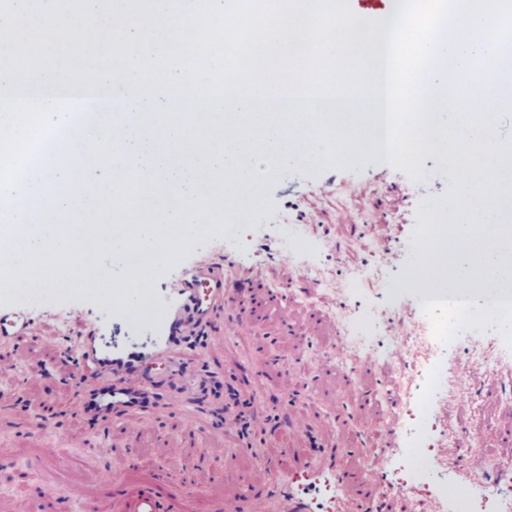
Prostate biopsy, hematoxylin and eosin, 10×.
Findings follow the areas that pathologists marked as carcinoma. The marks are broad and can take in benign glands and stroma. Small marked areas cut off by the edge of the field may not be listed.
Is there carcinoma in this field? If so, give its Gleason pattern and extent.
Benign prostatic tissue; no carcinoma.